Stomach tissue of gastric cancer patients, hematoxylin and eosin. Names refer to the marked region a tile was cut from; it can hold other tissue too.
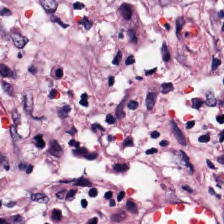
Tissue type: stroma.
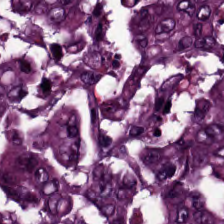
Tissue type: tumor epithelium.
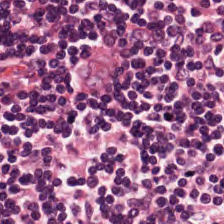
Tissue type: lymphocyte aggregate.
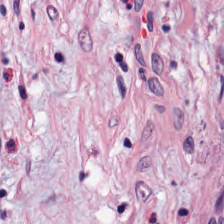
Tissue type: stroma.
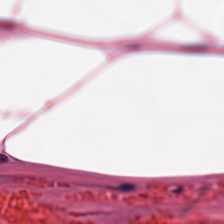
Tissue type: adipose tissue.
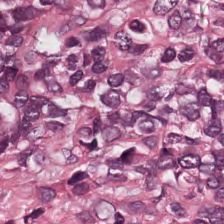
Tissue type: tumor epithelium.